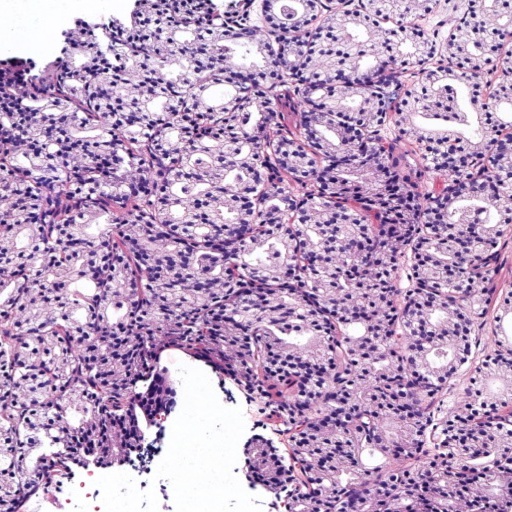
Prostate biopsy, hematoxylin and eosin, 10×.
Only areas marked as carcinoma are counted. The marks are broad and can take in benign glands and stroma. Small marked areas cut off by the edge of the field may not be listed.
Adenocarcinoma, Gleason pattern 4 in nearly all of the tissue.
Cribriform pattern: absent.